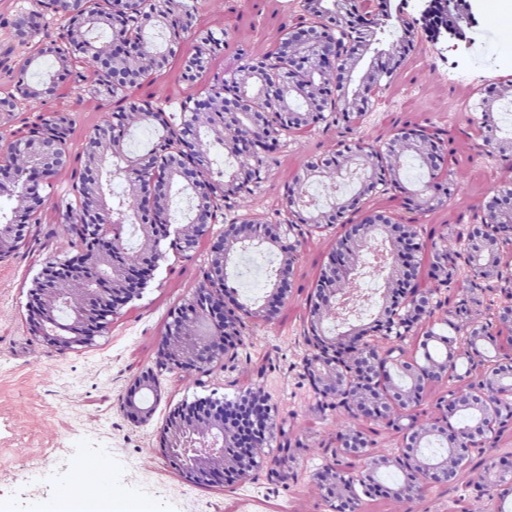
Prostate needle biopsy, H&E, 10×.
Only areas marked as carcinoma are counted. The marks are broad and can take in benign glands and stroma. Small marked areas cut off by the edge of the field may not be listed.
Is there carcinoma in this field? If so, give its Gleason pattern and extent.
Yes: prostatic adenocarcinoma, Gleason pattern 4.
Pattern 4 in about 20% of the tissue.
No cribriform glands.